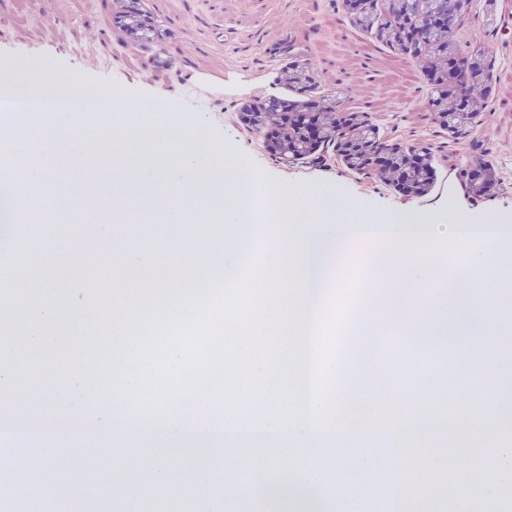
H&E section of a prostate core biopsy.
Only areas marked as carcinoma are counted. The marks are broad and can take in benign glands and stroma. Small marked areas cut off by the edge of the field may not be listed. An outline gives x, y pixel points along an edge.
Diagnosis: prostatic adenocarcinoma
Gleason pattern 4: about 70% of the tissue
Cribriform pattern: absent.
Pattern 4:
90,0 111,48 89,56 89,61 198,83 198,70 189,63 181,32 160,0
227,90 225,105 244,134 314,174 370,193 439,202 452,167 490,201 511,199 511,0 313,0 410,71 423,104 407,118 384,119 333,99 309,41 291,30 252,41 265,68 264,89